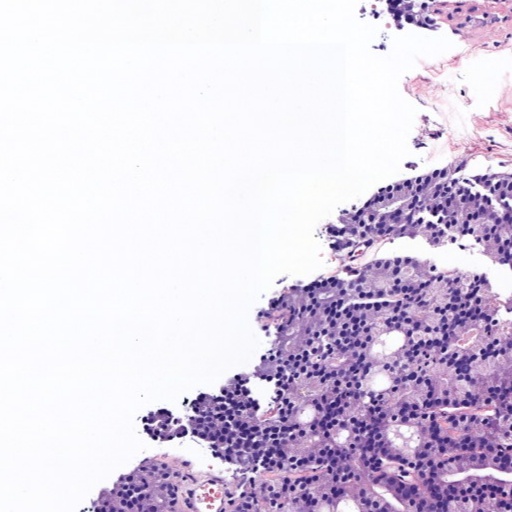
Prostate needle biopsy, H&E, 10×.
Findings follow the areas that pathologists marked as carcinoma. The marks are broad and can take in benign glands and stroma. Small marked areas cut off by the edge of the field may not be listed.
Diagnosis: adenocarcinoma of the prostate
Gleason pattern 4: about 60% of the tissue
Cribriform glands are present.